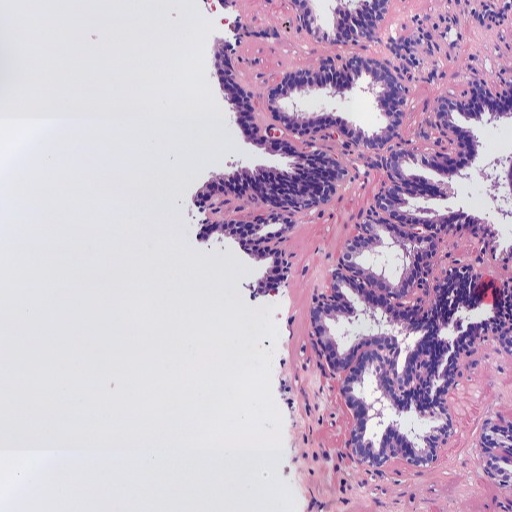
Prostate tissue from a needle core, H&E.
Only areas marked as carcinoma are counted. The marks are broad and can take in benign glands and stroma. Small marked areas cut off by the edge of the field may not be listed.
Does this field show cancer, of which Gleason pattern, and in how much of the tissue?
Benign prostatic tissue; no carcinoma.